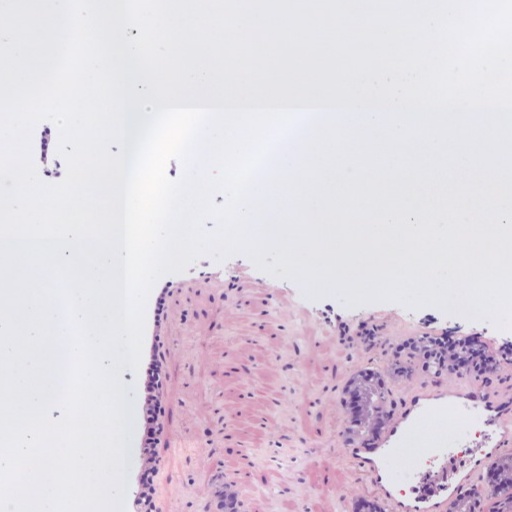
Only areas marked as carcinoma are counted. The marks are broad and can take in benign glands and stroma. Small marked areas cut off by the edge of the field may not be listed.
H&E section of a prostate core biopsy.
Prostatic adenocarcinoma, Gleason pattern 3 in about 10% and pattern 4 in under 5% of the tissue.